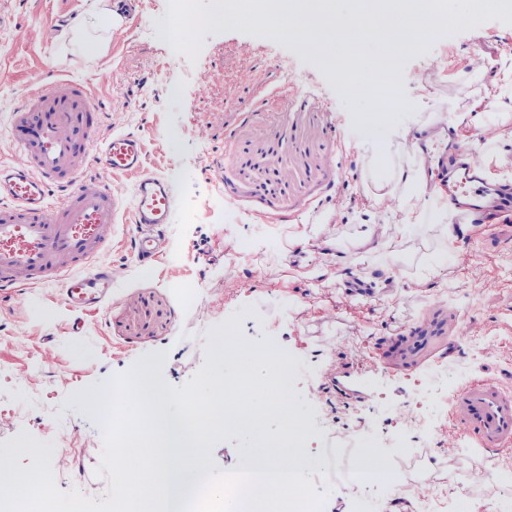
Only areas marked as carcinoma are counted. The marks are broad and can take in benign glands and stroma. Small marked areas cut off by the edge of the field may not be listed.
H&E section of a prostate core biopsy.
Benign prostatic tissue; no carcinoma.